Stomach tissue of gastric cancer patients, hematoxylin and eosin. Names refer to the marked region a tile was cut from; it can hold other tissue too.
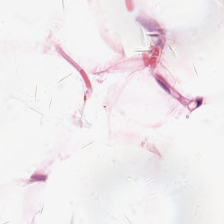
Region of adipose tissue.